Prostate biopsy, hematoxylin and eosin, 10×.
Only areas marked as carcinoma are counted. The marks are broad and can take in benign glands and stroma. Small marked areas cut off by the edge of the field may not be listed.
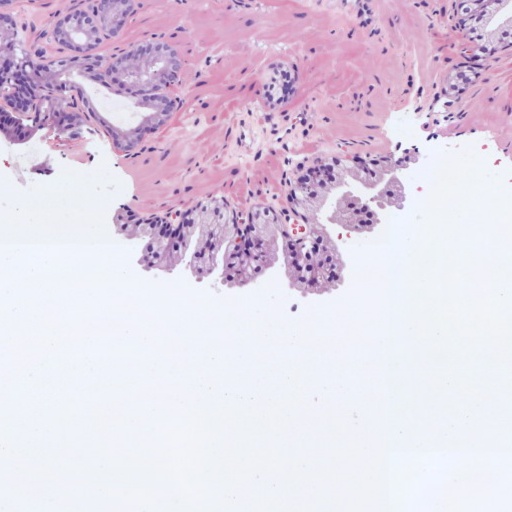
Diagnosis: prostatic adenocarcinoma
Gleason pattern 3: about 20% of the tissue